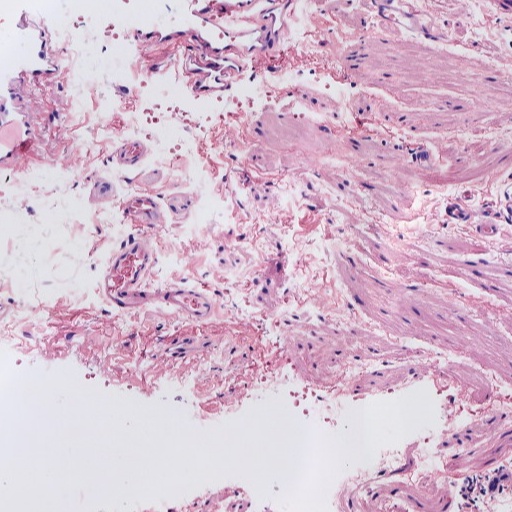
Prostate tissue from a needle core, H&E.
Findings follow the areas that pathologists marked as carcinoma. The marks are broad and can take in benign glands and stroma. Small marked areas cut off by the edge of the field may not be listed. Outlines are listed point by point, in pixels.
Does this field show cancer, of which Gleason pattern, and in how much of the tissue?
No carcinoma. Benign prostate.